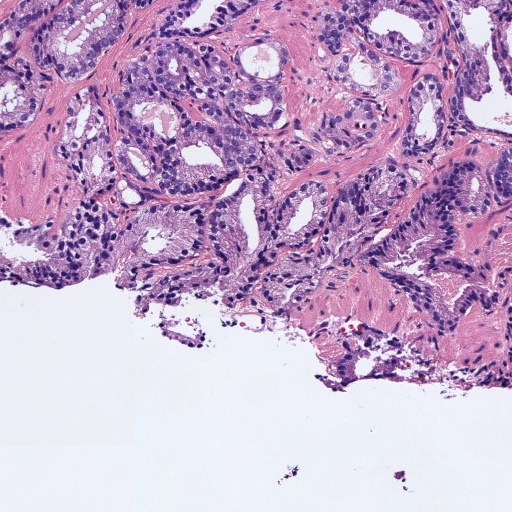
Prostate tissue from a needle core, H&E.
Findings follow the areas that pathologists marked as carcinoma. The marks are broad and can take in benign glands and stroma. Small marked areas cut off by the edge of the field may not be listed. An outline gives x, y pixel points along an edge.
Adenocarcinoma of the prostate, Gleason pattern 3 in nearly all of the tissue.
Pattern 3:
0,0 0,285 110,279 190,351 184,302 308,344 334,395 511,392 511,109 471,116 511,99 511,0